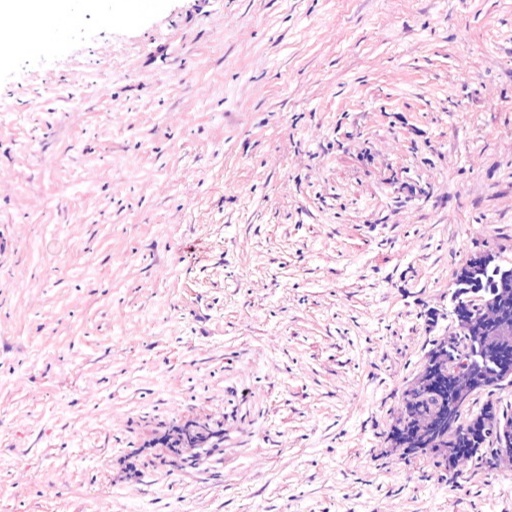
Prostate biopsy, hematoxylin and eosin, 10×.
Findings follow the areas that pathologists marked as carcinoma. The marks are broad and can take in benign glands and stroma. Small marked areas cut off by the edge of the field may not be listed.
Adenocarcinoma of the prostate, Gleason pattern 5 in about 5% of the tissue.